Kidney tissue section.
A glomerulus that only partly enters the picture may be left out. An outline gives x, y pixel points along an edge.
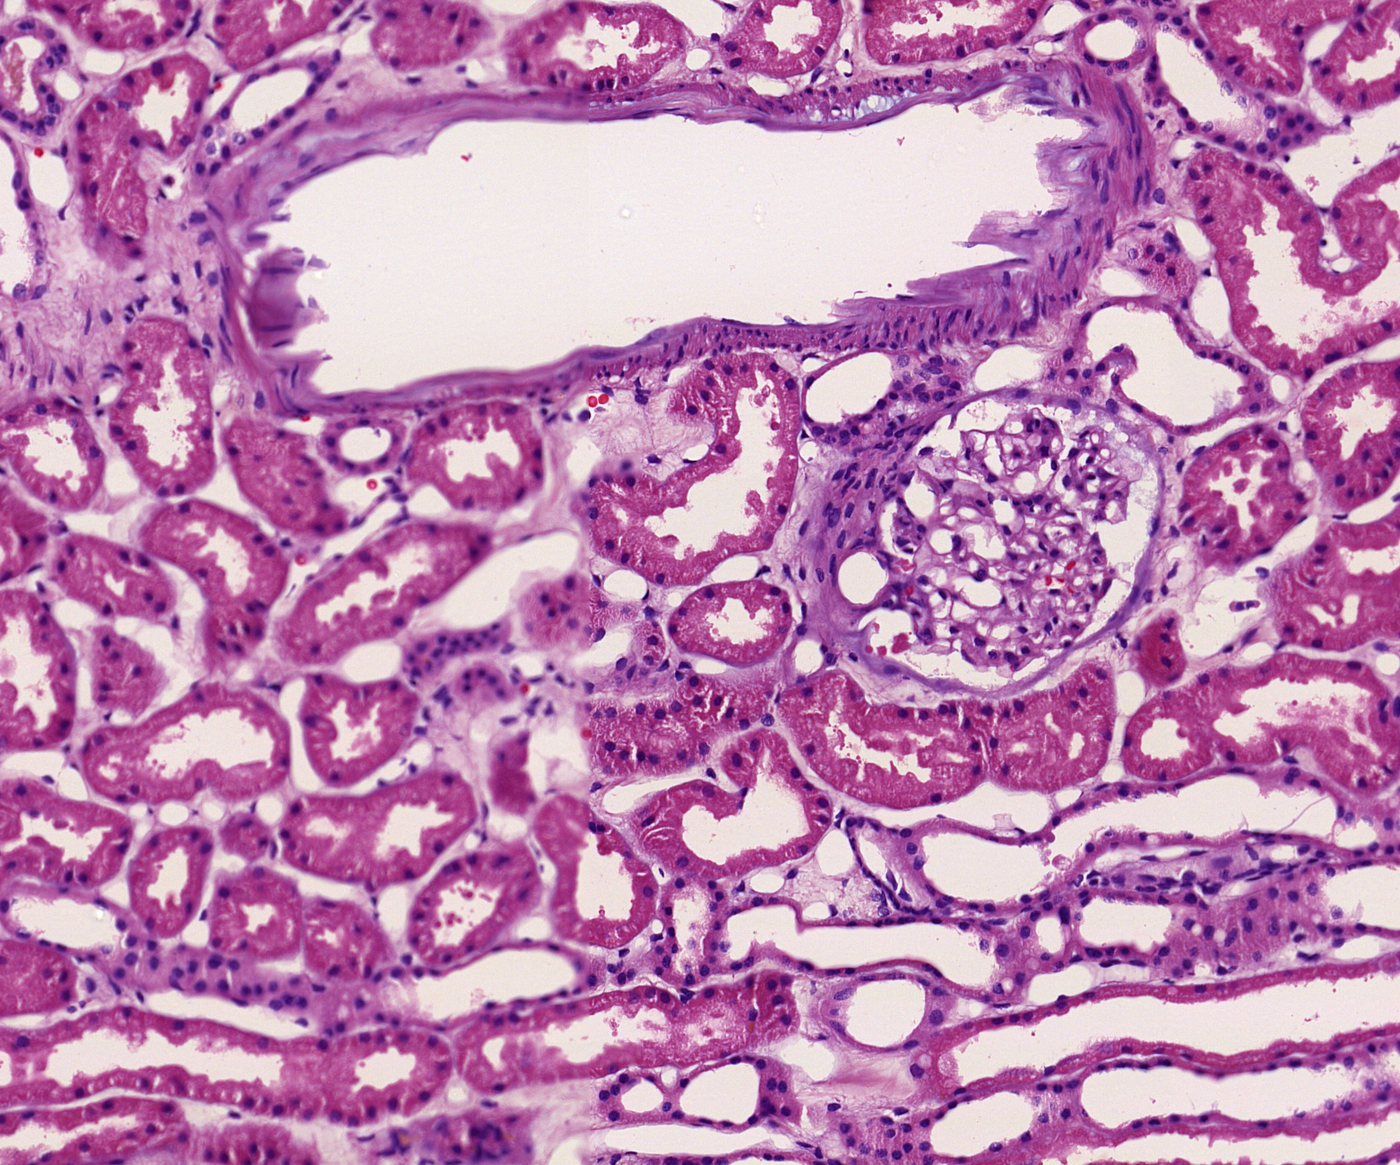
Non-sclerosed glomerulus: (1128, 406) (1070, 384) (1008, 389) (908, 445) (830, 554) (829, 618) (856, 671) (908, 702) (969, 709) (1028, 699) (1122, 619) (1170, 515) (1158, 452)
One non-sclerosed glomerulus.